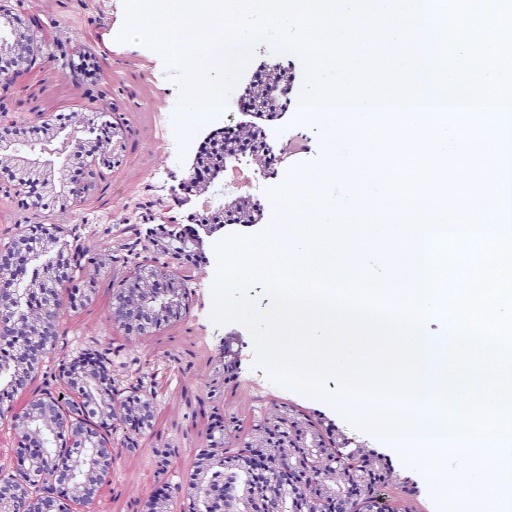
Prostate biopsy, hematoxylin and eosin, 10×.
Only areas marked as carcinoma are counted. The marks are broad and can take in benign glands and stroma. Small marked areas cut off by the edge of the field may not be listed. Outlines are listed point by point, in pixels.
Adenocarcinoma of the prostate, Gleason pattern 4 in about 10% of the tissue.
Cribriform pattern: absent.
Pattern 4:
135,501 135,511 431,511 420,482 395,464 328,452 277,452 247,439 240,426 198,505 185,445